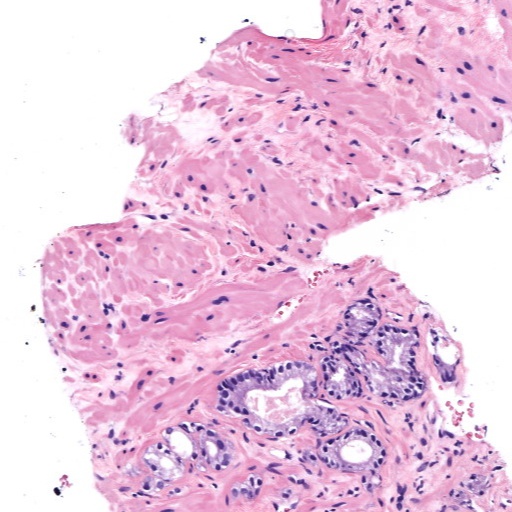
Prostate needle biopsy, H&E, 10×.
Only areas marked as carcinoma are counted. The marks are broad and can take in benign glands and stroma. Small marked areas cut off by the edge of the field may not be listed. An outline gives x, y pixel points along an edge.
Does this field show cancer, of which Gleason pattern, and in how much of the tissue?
Yes: adenocarcinoma, Gleason pattern 3.
Pattern 3 in about 15% of the tissue.
Pattern 3:
(418, 328) (385, 325) (383, 311) (374, 298) (354, 298) (365, 300) (347, 319) (343, 319) (344, 311) (341, 313) (345, 331) (330, 341) (328, 354) (311, 362) (280, 357) (266, 368) (247, 367) (224, 376) (216, 390) (215, 423) (203, 429) (196, 440) (185, 429) (167, 427) (161, 434) (166, 442) (157, 440) (147, 445) (142, 459) (159, 478) (176, 482) (183, 479) (187, 464) (198, 456) (216, 471) (231, 468) (237, 457) (235, 440) (242, 431) (268, 439) (287, 439) (307, 424) (316, 436) (317, 459) (344, 475) (375, 473) (387, 462) (383, 444) (377, 434) (353, 424) (334, 401) (348, 403) (366, 396) (390, 411) (420, 401) (429, 386) (416, 360)